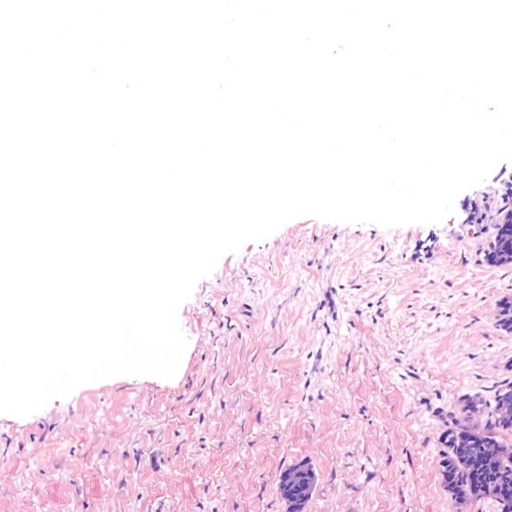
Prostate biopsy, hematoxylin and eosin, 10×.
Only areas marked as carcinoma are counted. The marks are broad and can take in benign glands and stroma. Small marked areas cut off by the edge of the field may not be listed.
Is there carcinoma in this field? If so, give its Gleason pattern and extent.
Yes: adenocarcinoma of the prostate, Gleason pattern 5.
Pattern 5 in about 10% of the tissue.